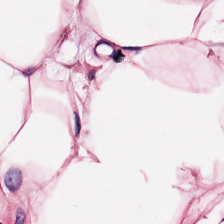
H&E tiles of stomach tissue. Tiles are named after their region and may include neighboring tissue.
Region of adipose tissue.
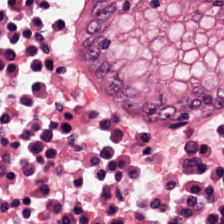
Region of normal gastric mucosa.
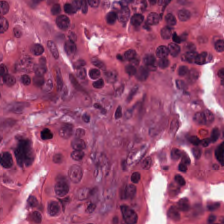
Region of tumor epithelium.
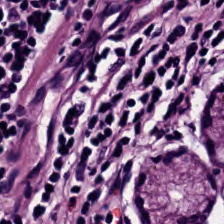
Region of lymphocyte aggregate.
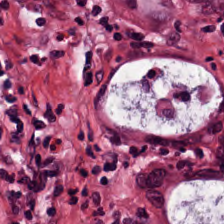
Region of tumor epithelium.
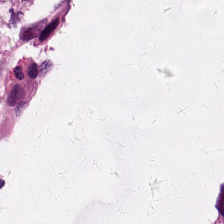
Region of mucin.